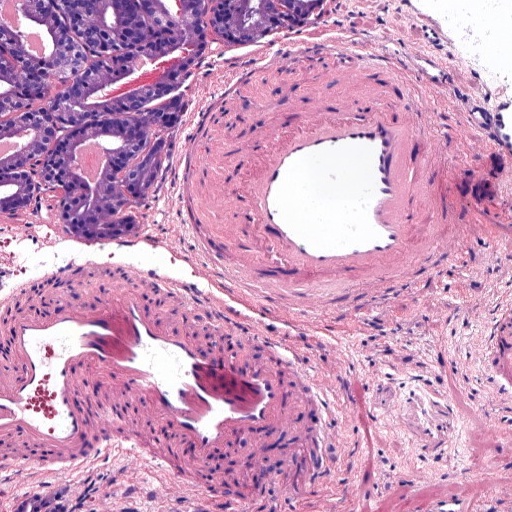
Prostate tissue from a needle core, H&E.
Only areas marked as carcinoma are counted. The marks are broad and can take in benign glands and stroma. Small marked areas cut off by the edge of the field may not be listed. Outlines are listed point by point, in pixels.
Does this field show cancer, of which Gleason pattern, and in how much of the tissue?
Yes: adenocarcinoma, Gleason pattern 3.
Pattern 3 in about 15% of the tissue.
Pattern 3:
(0, 0) (0, 213) (33, 203) (24, 168) (42, 154) (40, 181) (64, 190) (64, 235) (123, 240) (138, 220) (117, 217) (148, 140) (137, 114) (202, 53) (209, 0)